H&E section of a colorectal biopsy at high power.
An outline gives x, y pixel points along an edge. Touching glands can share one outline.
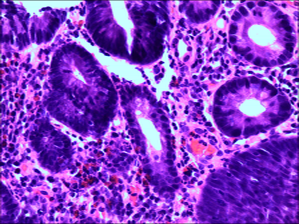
Epithelium:
(0, 0) (0, 42) (9, 41) (20, 49) (33, 41) (49, 41) (65, 15) (76, 8) (86, 17) (86, 28) (106, 55) (146, 64) (156, 60) (168, 47) (168, 30) (172, 24) (167, 16) (167, 0) (129, 0) (127, 8) (135, 27) (130, 53) (125, 49) (126, 32) (114, 21) (108, 0) (83, 0) (62, 9) (45, 7) (41, 9) (42, 15) (31, 17) (22, 5)
(0, 181) (0, 223) (42, 223) (40, 216) (31, 207) (20, 208)
(33, 120) (28, 129) (32, 145) (39, 154) (38, 159) (41, 164) (55, 172) (64, 169) (75, 172) (75, 158) (68, 136) (44, 118)
(67, 43) (53, 55) (48, 72) (50, 91) (43, 104) (65, 125) (82, 135) (98, 138) (115, 114) (116, 90) (92, 53) (76, 43)
(121, 83) (123, 115) (146, 178) (160, 197) (173, 198) (181, 179) (173, 164) (167, 106) (145, 87)
(179, 10) (186, 15) (188, 23) (205, 22) (218, 8) (219, 0) (179, 0)
(298, 137) (262, 142) (256, 149) (224, 158) (224, 165) (206, 178) (198, 223) (298, 223)
(287, 94) (253, 76) (234, 77) (214, 95) (215, 122) (223, 134) (239, 139) (265, 132) (291, 114)
(233, 13) (228, 45) (234, 52) (260, 66) (283, 64) (290, 58) (294, 31) (286, 15) (265, 0) (251, 0)
Diagnosis: high-grade dysplasia (intraepithelial neoplasia).